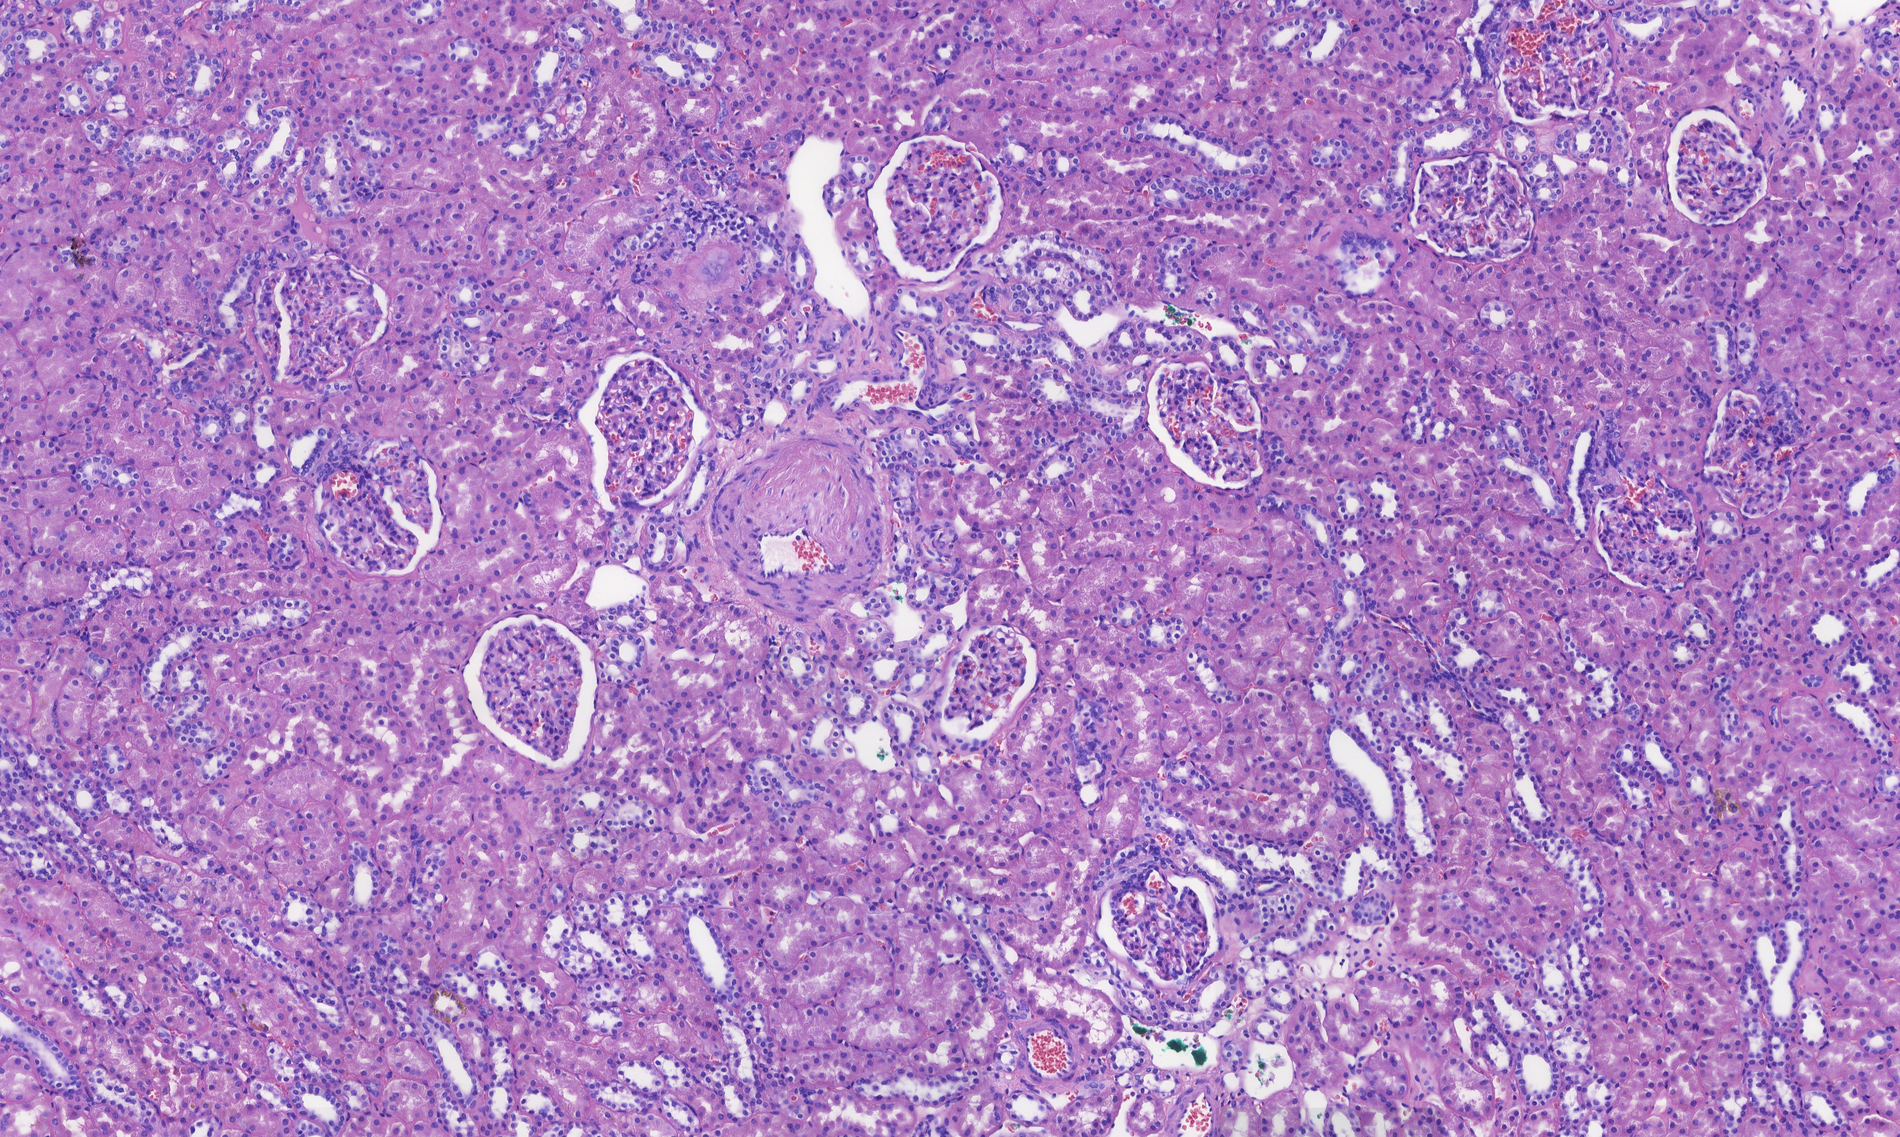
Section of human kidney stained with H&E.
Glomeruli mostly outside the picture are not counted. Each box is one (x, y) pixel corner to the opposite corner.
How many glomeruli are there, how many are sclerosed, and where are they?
13 glomeruli, none sclerosed.
Normal:
- (250, 254) to (387, 387)
- (308, 438) to (442, 582)
- (459, 613) to (599, 775)
- (578, 347) to (720, 522)
- (863, 132) to (1008, 289)
- (931, 621) to (1048, 749)
- (1090, 860) to (1227, 995)
- (1134, 357) to (1266, 500)
- (1402, 149) to (1532, 267)
- (1486, 0) to (1621, 130) (cut by the edge)
- (1593, 472) to (1705, 592)
- (1661, 107) to (1767, 229)
- (1700, 389) to (1795, 523)